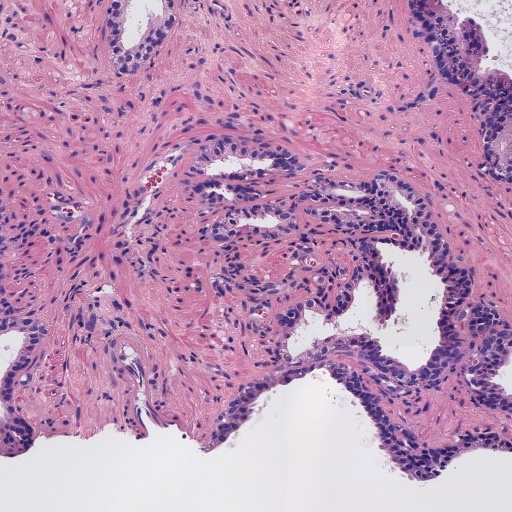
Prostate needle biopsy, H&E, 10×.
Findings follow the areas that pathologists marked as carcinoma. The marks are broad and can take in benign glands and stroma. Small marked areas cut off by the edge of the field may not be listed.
Benign prostatic tissue; no carcinoma.